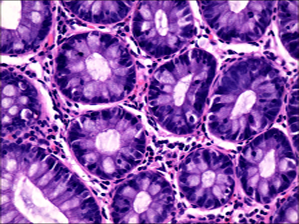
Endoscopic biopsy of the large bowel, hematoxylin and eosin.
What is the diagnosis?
Low-grade dysplasia (intraepithelial neoplasia).